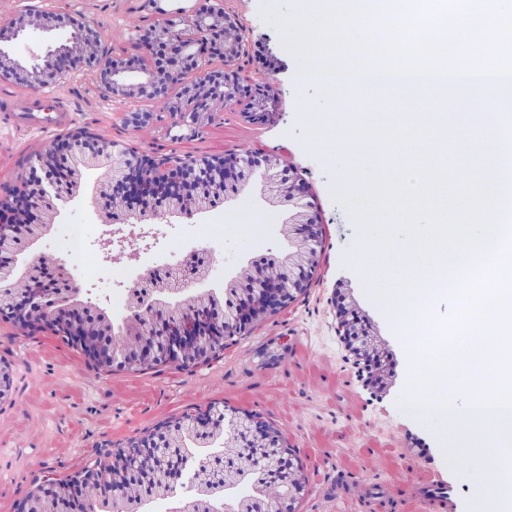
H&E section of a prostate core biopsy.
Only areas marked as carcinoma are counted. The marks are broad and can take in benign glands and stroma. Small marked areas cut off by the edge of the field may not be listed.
Adenocarcinoma, Gleason pattern 3 in about 15% of the tissue.